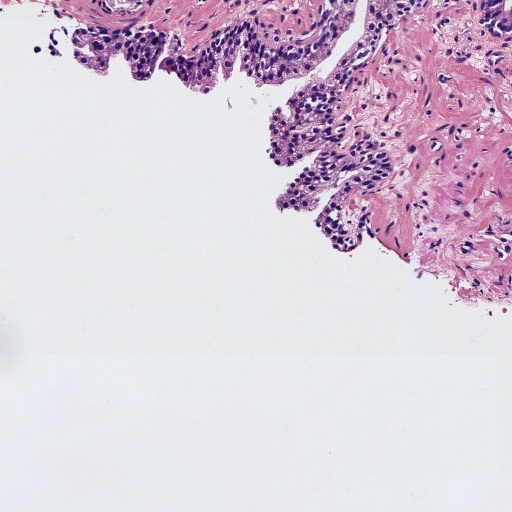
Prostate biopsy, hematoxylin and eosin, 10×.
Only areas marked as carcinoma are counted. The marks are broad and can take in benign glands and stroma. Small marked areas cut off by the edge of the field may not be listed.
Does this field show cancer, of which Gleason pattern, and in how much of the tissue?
Benign prostatic tissue; no carcinoma.